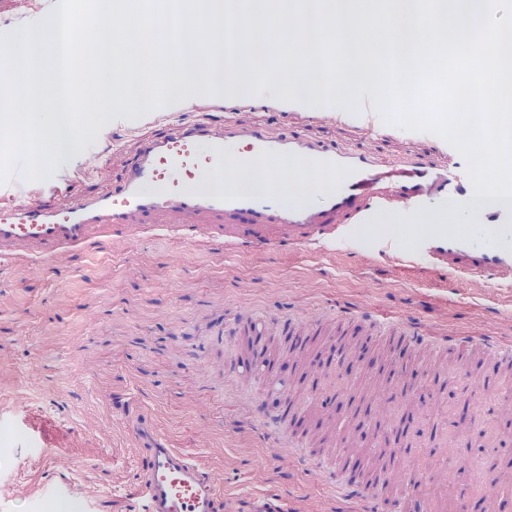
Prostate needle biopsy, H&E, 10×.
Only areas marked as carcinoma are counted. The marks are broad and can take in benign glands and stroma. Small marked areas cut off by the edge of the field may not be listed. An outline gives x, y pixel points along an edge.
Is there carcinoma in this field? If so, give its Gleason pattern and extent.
Benign prostatic tissue; no carcinoma.